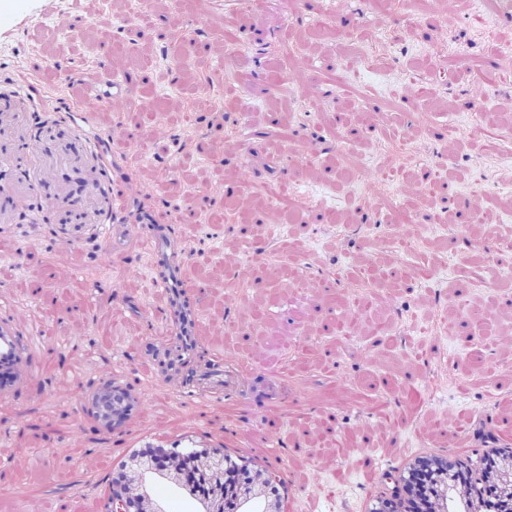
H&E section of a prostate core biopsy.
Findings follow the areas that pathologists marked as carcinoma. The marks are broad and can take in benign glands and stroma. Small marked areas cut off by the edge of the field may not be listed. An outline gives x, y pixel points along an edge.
No carcinoma. Benign prostate.